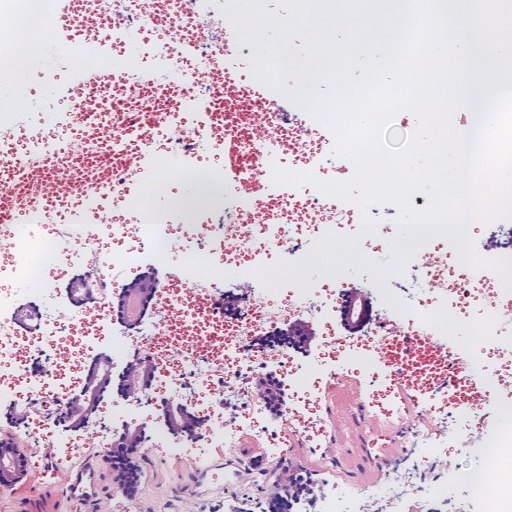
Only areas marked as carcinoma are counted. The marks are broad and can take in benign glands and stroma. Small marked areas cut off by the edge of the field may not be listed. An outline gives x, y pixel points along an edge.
H&E section of a prostate core biopsy.
Adenocarcinoma, Gleason pattern 3 in about 35% of the tissue.
Pattern 3:
0,351 0,511 245,511 317,416 310,329 237,307 77,300 75,320 55,311 47,337; excluding 280,331 281,344 288,345 288,380 296,395 296,409 303,410 303,439 273,482 259,482 223,504 189,508